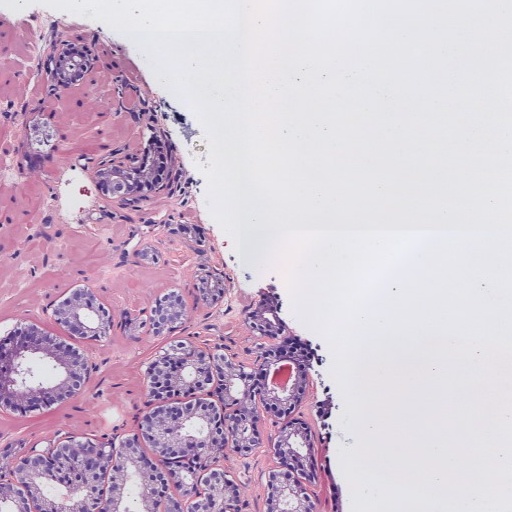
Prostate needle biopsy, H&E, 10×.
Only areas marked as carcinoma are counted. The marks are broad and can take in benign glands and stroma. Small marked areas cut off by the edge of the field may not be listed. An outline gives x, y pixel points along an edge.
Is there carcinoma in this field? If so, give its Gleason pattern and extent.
Yes: adenocarcinoma, Gleason pattern 3.
Pattern 3 in about 85% of the tissue.
Pattern 3:
0,8 0,511 327,511 124,107